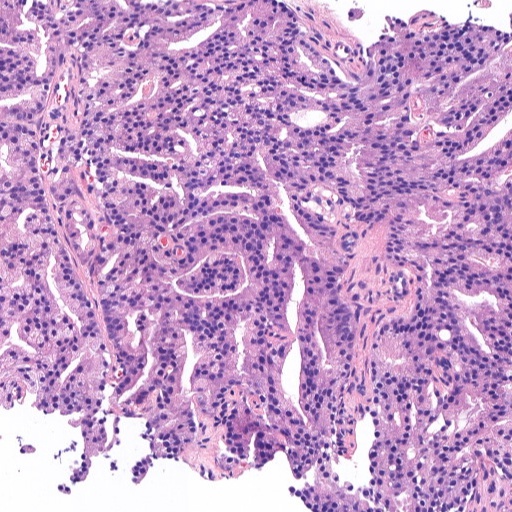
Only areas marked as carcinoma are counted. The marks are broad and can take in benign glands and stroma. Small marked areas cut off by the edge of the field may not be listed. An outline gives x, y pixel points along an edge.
H&E section of a prostate core biopsy.
Diagnosis: adenocarcinoma
Gleason pattern 4: nearly all of the tissue
Cribriform pattern: absent.
Pattern 4:
0,0 0,402 88,401 212,460 345,455 378,422 408,506 511,511 511,45 334,63 250,0